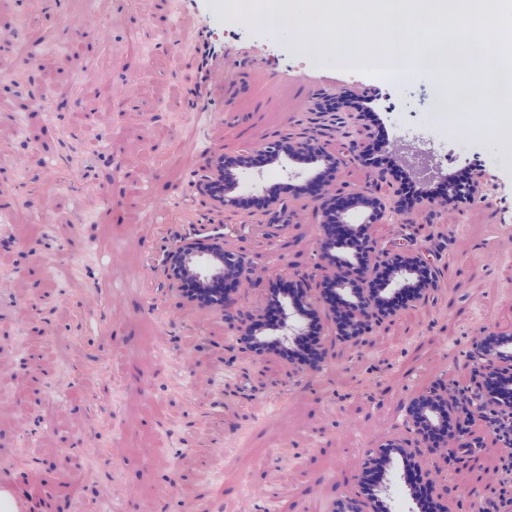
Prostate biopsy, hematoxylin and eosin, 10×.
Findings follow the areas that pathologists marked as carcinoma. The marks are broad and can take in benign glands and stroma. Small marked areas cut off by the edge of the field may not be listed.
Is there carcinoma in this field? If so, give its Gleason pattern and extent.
Benign prostatic tissue; no carcinoma.